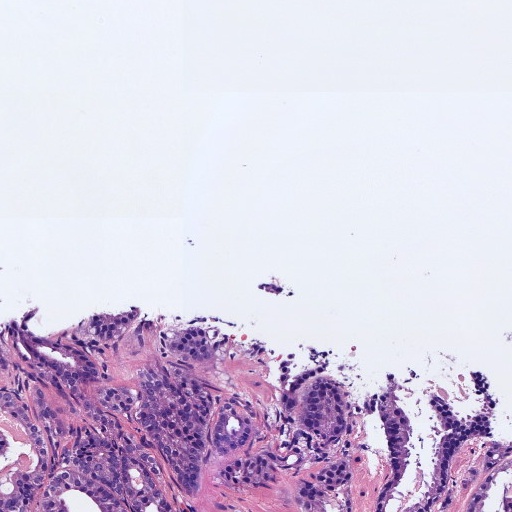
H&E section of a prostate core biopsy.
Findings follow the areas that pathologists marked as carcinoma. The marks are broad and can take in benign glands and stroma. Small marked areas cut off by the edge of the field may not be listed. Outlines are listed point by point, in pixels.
Adenocarcinoma of the prostate, Gleason pattern 3 in about 80% of the tissue.
Pattern 3:
0,318 0,511 72,511 72,495 93,511 511,511 511,437 495,422 294,404